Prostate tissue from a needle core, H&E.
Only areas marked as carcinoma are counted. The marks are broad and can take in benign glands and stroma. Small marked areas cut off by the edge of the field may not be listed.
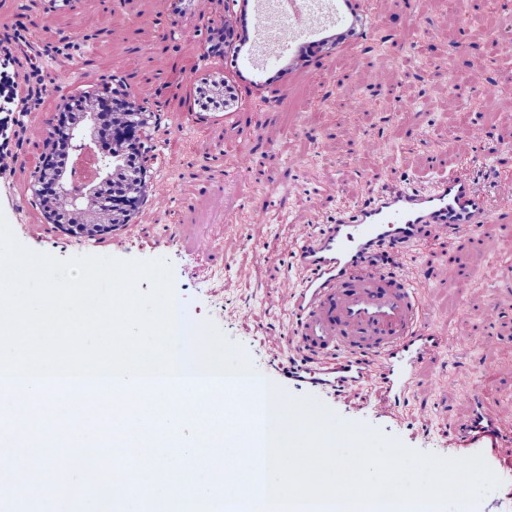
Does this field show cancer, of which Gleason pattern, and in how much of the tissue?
No carcinoma. Benign prostate.